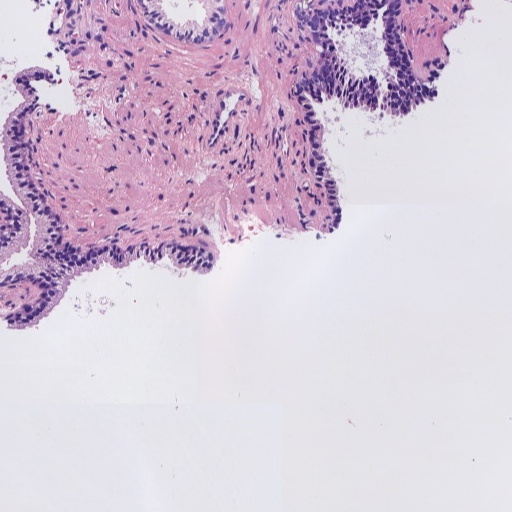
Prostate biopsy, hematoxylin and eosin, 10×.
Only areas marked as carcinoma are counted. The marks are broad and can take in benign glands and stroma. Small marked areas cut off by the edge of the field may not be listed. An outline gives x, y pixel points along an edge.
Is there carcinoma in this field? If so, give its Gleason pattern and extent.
No carcinoma. Benign prostate.